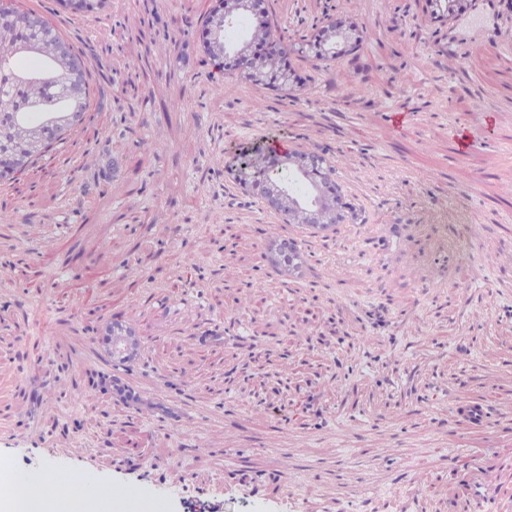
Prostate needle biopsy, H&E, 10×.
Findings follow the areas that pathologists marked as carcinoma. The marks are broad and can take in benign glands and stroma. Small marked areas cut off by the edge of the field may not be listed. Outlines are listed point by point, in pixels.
Adenocarcinoma, Gleason pattern 3 in about 10% and pattern 4 in under 5% of the tissue.
Pattern 3:
110,316 104,322 100,340 98,341 98,351 104,358 111,358 117,363 119,362 122,366 125,365 127,367 122,371 124,371 133,363 133,359 142,349 144,339 143,336 131,326 127,326
265,269 295,286 311,284 304,242 347,238 355,229 355,209 341,178 296,132 296,74 332,69 356,57 371,28 405,15 419,15 429,23 431,43 440,50 496,43 504,30 511,32 511,23 503,19 509,0 419,0 368,21 334,18 290,41 282,37 272,0 202,1 191,26 202,57 215,69 266,86 286,106 282,126 245,137 221,166 226,185 260,203 277,224 255,244
Pattern 4:
0,0 0,189 18,181 62,144 95,109 94,89 73,41 36,7